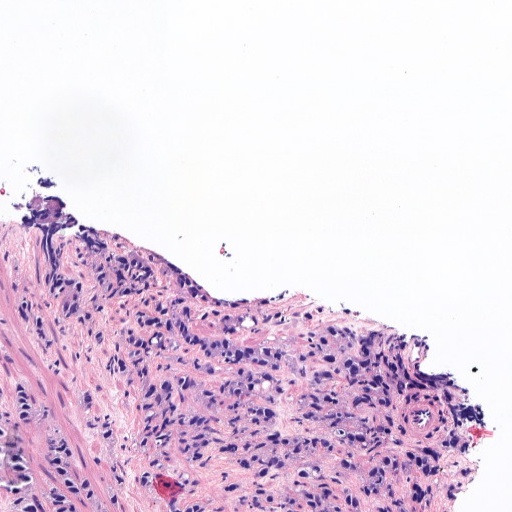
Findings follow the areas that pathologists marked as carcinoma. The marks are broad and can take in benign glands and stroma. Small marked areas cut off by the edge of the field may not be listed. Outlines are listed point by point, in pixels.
H&E section of a prostate core biopsy.
Diagnosis: adenocarcinoma
Gleason pattern 5: about 55% of the tissue
Pattern 5:
0,381 0,511 107,511 66,441 50,429 25,431 32,408 28,384 18,375
72,240 75,279 59,275 50,309 134,392 148,466 183,457 214,479 217,511 420,511 448,452 387,438 390,387 363,359 314,354 288,385 284,351 212,340 153,266